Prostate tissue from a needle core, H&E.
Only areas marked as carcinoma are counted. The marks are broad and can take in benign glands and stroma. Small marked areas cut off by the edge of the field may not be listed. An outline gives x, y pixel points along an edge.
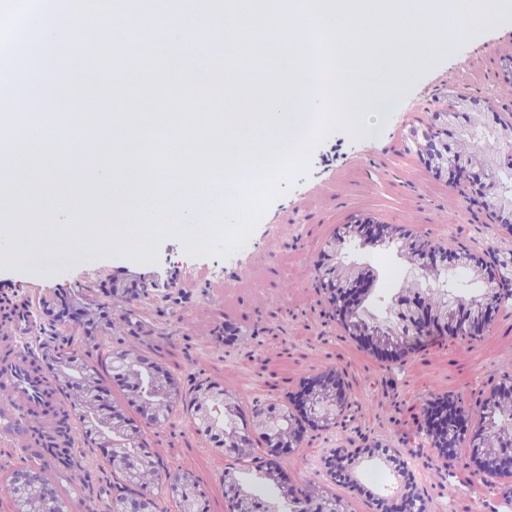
Adenocarcinoma of the prostate, Gleason pattern 3 in about 45% and pattern 4 in about 25% of the tissue.
Pattern 3:
511,31 495,44 491,87 450,92 403,144 419,187 495,231 435,238 388,210 359,210 331,232 315,290 324,319 348,320 350,343 289,399 334,432 333,447 218,461 232,511 511,511
Pattern 4:
0,307 0,511 209,511 179,440 239,459 278,435 249,381 165,362 86,290